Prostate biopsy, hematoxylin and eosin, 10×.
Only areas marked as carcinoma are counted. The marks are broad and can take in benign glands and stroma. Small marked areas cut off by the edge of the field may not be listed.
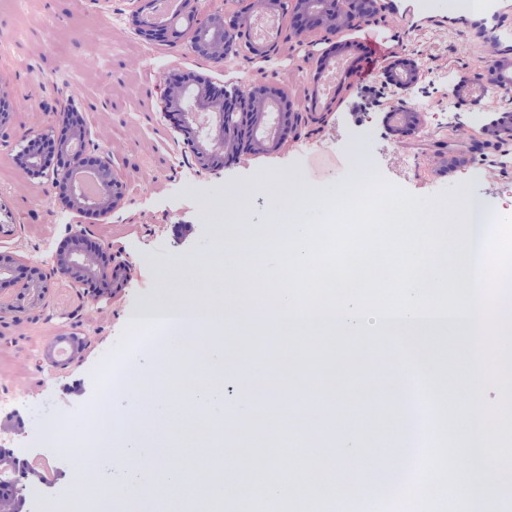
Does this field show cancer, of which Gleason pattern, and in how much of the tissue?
Yes: adenocarcinoma, Gleason pattern 3.
Pattern 3 in nearly all of the tissue.